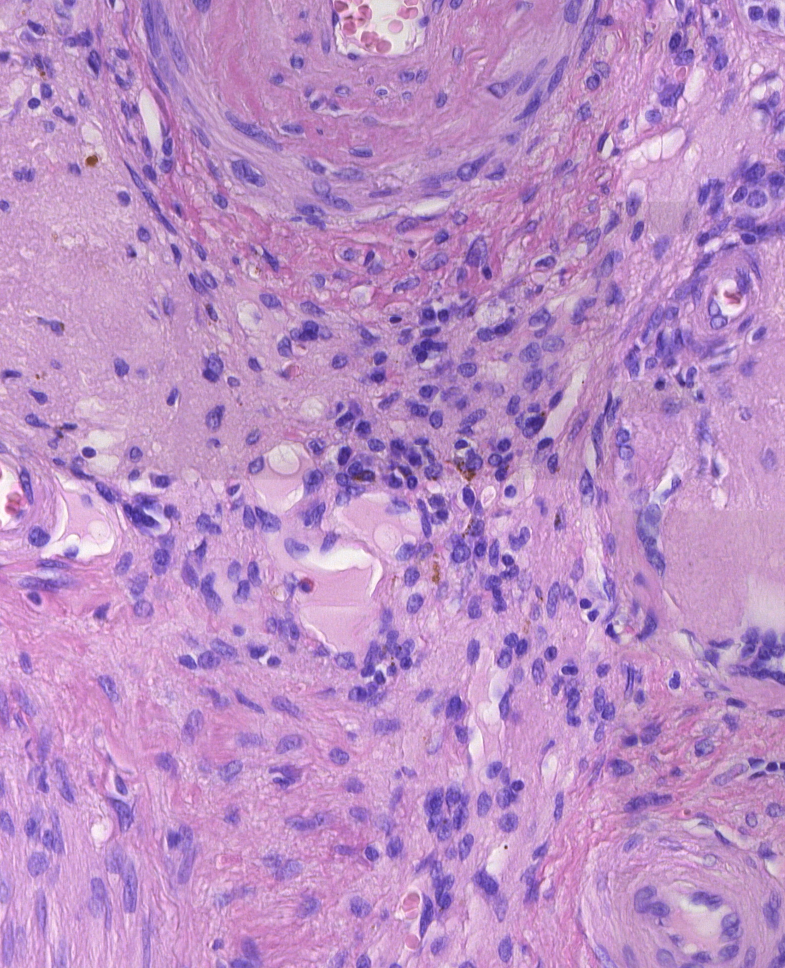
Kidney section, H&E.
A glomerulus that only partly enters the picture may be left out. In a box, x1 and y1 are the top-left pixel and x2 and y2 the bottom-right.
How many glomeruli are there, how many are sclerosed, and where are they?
No glomeruli in this field.